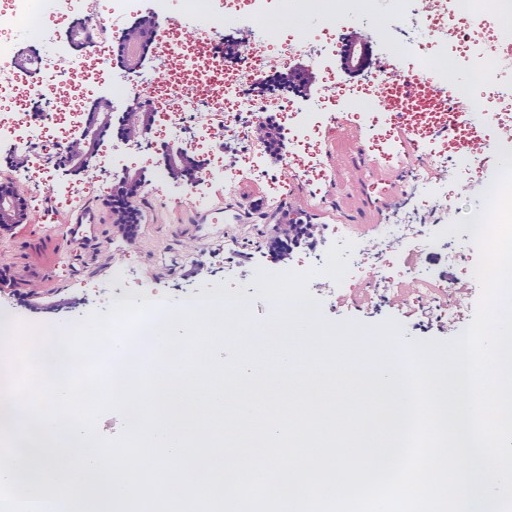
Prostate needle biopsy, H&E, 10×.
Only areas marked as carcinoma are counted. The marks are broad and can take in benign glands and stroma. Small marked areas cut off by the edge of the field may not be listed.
Prostatic adenocarcinoma, Gleason pattern 3 in about 45% of the tissue.